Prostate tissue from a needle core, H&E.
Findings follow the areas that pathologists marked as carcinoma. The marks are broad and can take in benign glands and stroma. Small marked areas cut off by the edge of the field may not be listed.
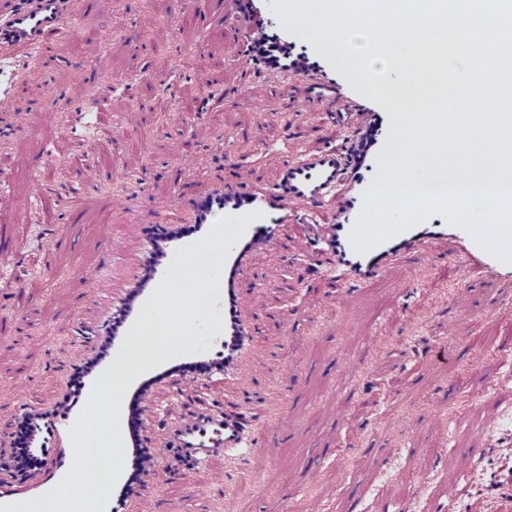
Benign prostatic tissue; no carcinoma.